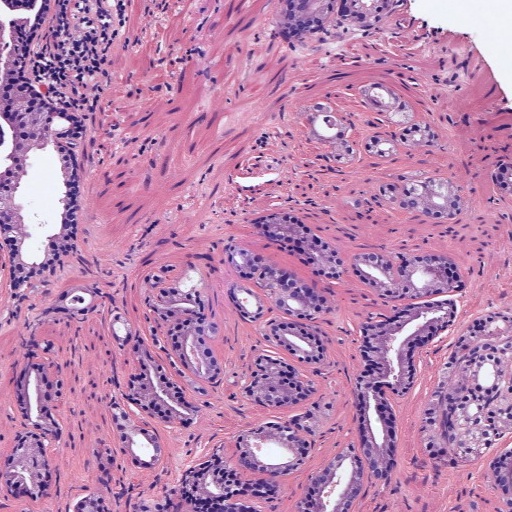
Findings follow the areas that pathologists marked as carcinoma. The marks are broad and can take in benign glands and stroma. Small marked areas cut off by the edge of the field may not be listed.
Prostate needle biopsy, H&E, 10×.
Diagnosis: adenocarcinoma
Gleason pattern 3: about 45% of the tissue
Gleason pattern 4: about 15% of the tissue